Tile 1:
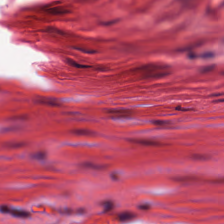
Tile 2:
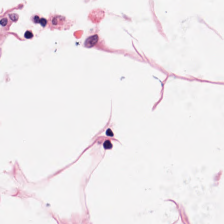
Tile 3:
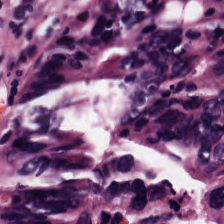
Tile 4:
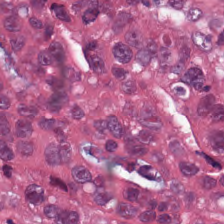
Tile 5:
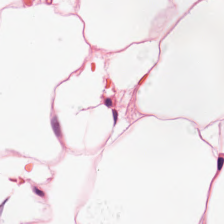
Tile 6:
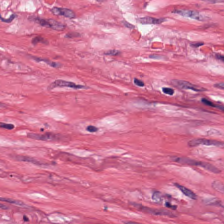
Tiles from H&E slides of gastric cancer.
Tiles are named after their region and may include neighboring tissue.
Tile 1: muscle.
Tile 2: adipose tissue.
Tile 3: tumor epithelium.
Tile 4: tumor epithelium.
Tile 5: adipose tissue.
Tile 6: muscle.